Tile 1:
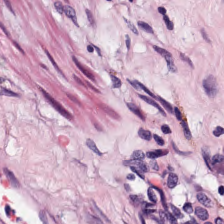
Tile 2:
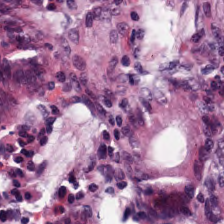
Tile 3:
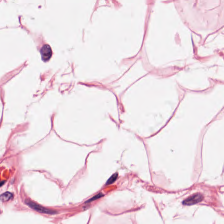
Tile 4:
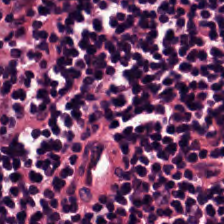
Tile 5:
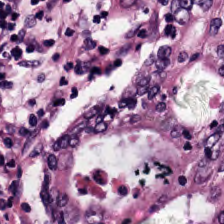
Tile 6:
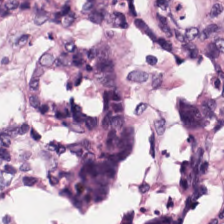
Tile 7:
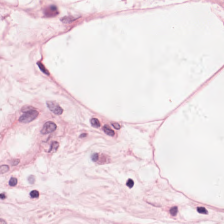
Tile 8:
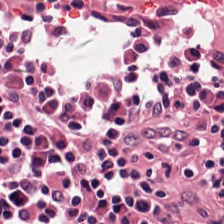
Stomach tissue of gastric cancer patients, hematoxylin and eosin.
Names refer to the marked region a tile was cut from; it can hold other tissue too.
Tile 1: stroma.
Tile 2: tumor epithelium.
Tile 3: adipose tissue.
Tile 4: lymphocyte aggregate.
Tile 5: tumor epithelium.
Tile 6: tumor epithelium.
Tile 7: adipose tissue.
Tile 8: lymphocyte aggregate.